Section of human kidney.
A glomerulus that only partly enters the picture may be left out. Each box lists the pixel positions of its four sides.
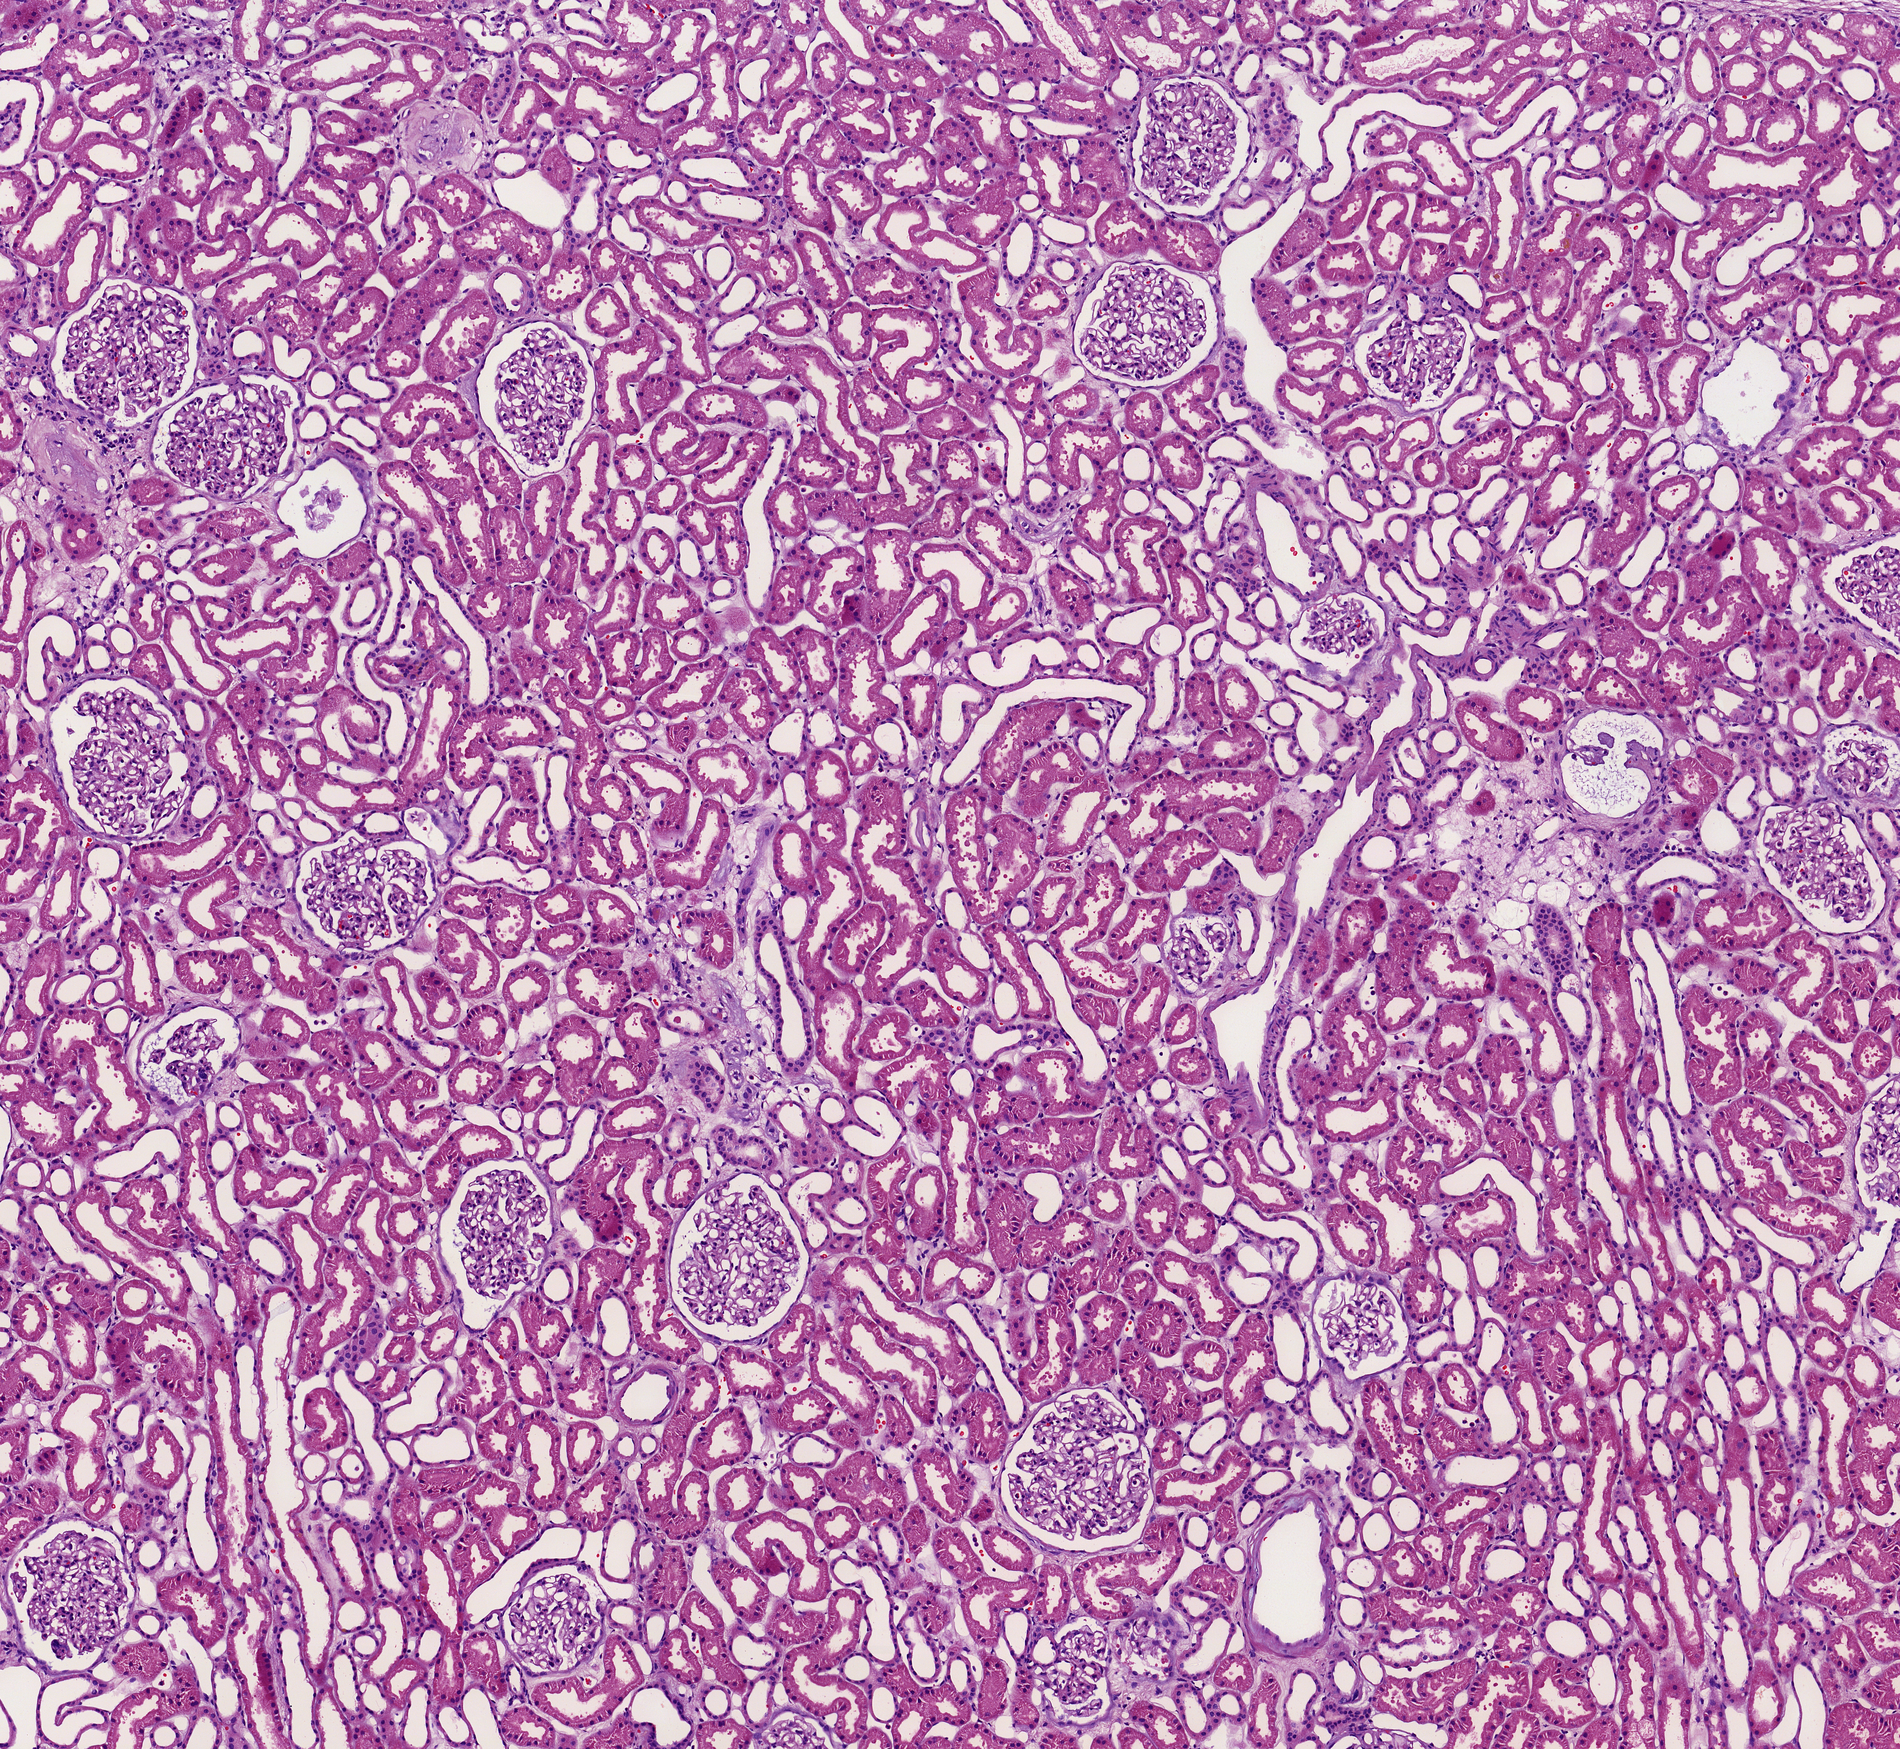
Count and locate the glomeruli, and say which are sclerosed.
22 glomeruli: 20 normal and 2 sclerosed, so 9% are sclerosed.
Sclerosed:
- left=24, top=419, right=119, bottom=524
- left=396, top=95, right=490, bottom=185
Normal:
- left=5, top=1519, right=140, bottom=1678
- left=44, top=674, right=202, bottom=842
- left=46, top=270, right=212, bottom=423
- left=136, top=1001, right=246, bottom=1107
- left=156, top=373, right=307, bottom=509
- left=290, top=827, right=440, bottom=960
- left=428, top=1158, right=561, bottom=1333
- left=468, top=321, right=600, bottom=478
- left=498, top=1558, right=611, bottom=1684
- left=657, top=1167, right=814, bottom=1347
- left=998, top=1382, right=1159, bottom=1558
- left=1035, top=1618, right=1118, bottom=1731
- left=1062, top=252, right=1227, bottom=390
- left=1126, top=71, right=1257, bottom=222
- left=1161, top=911, right=1236, bottom=996
- left=1290, top=588, right=1393, bottom=678
- left=1303, top=1267, right=1413, bottom=1383
- left=1349, top=282, right=1476, bottom=411
- left=1754, top=798, right=1893, bottom=943
- left=1813, top=723, right=1899, bottom=802 (cut by the edge)